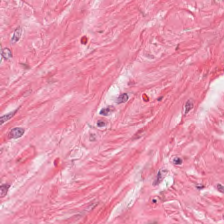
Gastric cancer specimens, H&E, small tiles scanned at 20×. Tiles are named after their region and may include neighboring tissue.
Region of muscle.
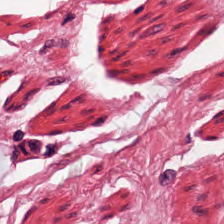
Region of muscle.
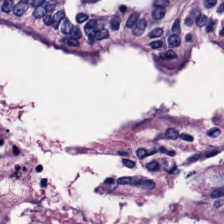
Region of tumor epithelium.
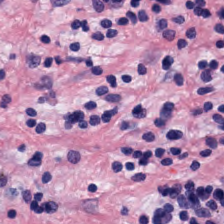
Region of lymphocyte aggregate.